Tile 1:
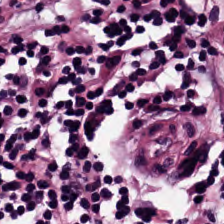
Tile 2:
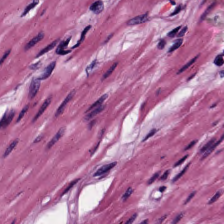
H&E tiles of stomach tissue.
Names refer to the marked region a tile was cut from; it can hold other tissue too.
Tile 1: lymphocyte aggregate.
Tile 2: muscle.